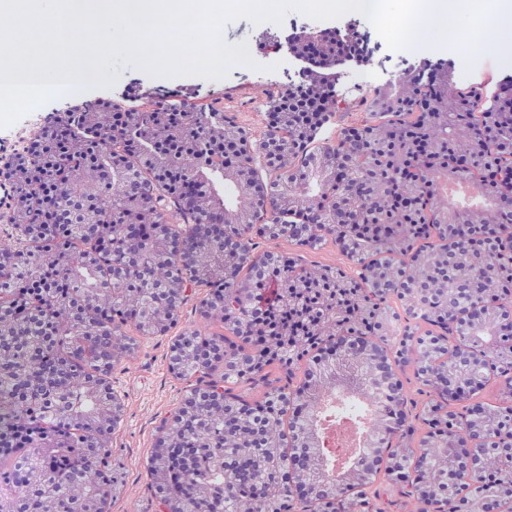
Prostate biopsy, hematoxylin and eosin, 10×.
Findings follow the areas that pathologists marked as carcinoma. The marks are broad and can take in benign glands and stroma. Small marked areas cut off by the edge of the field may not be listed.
Adenocarcinoma of the prostate, Gleason pattern 4 in nearly all of the tissue.
No cribriform glands.